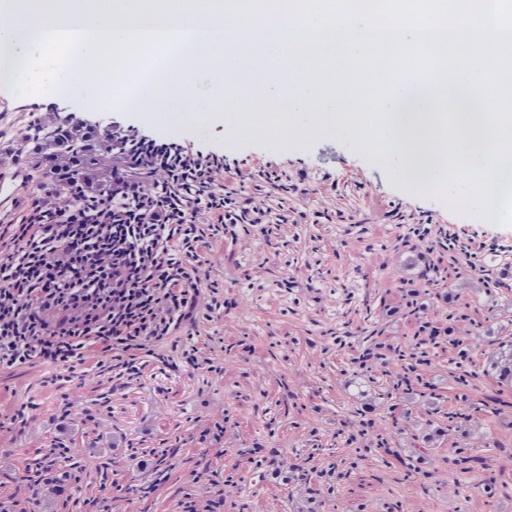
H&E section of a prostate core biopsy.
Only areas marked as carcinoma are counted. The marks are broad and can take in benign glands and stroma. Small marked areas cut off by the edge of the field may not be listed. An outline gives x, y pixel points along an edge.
Prostatic adenocarcinoma, Gleason pattern 5 in about 90% of the tissue.
Pattern 5:
(0, 136) (0, 511) (511, 511) (511, 243) (364, 244) (328, 208)